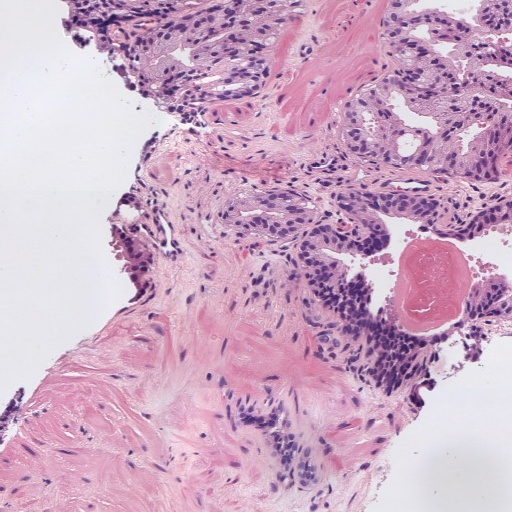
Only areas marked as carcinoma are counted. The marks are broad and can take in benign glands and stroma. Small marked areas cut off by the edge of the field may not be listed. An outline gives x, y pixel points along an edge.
Prostate biopsy, hematoxylin and eosin, 10×.
Adenocarcinoma of the prostate, Gleason pattern 4 in about 20% of the tissue.
Cribriform glands are present.
Pattern 4:
(64, 0) (140, 90) (168, 103) (272, 95) (267, 57) (313, 16) (309, 0)
(387, 0) (383, 65) (330, 109) (348, 147) (385, 169) (427, 166) (461, 185) (494, 182) (511, 151) (511, 0) (459, 8)